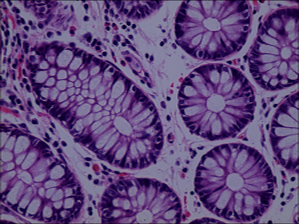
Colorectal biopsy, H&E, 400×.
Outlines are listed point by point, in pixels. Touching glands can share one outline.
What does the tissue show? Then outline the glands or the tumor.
Bland colorectal crypts without dysplasia.
Crypts:
0,124 0,200 26,217 68,223 83,200 72,172 46,143
31,48 23,73 32,84 36,102 75,141 121,167 155,162 162,146 161,124 153,103 137,87 73,43 54,41
103,193 102,223 179,223 179,199 155,179 115,181
112,0 130,18 142,18 161,4 161,0
183,0 175,19 176,42 193,56 215,58 242,46 249,16 245,0
201,65 179,89 178,106 183,120 197,135 210,139 233,137 252,119 255,102 251,86 237,70 219,63
216,146 201,158 196,169 196,193 219,216 244,221 260,215 272,195 270,168 252,147 238,143
298,9 272,12 253,44 250,71 256,82 266,89 298,82
287,97 276,111 270,138 274,153 281,164 298,172 298,92